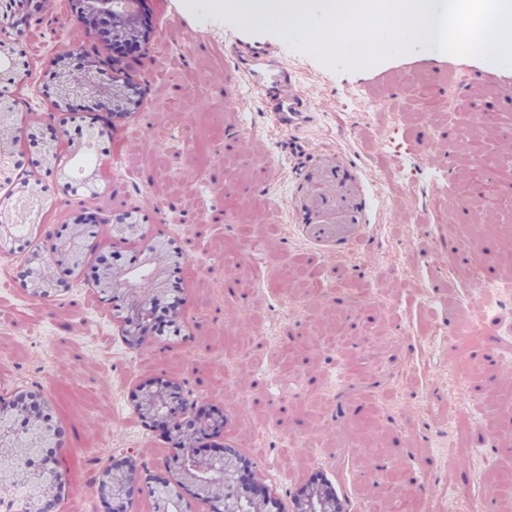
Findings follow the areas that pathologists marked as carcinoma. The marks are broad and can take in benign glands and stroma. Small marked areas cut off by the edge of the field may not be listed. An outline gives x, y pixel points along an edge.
H&E section of a prostate core biopsy.
Prostatic adenocarcinoma, Gleason pattern 3 in about 40% of the tissue.
Pattern 3:
(0, 0) (0, 511) (343, 511) (328, 467) (275, 493) (163, 366) (200, 338) (184, 247) (137, 191) (97, 207) (153, 94) (149, 1)